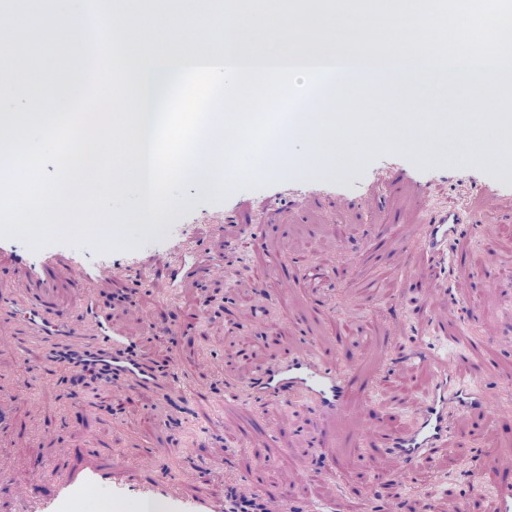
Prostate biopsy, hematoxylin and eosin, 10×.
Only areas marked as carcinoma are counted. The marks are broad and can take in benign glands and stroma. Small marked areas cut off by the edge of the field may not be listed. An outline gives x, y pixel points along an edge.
No carcinoma. Benign prostate.